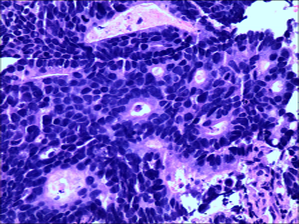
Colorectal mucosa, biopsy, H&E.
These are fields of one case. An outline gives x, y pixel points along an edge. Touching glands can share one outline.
Tumor epithelium in the picture above:
0,0 0,57 18,59 0,72 0,223 183,223 159,154 128,147 152,133 185,157 286,149 298,202 291,19 274,38 230,27 254,0
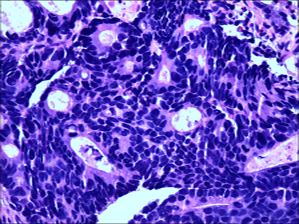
Tumor epithelium in the picture above:
23,0 34,26 0,37 0,183 27,223 96,223 142,177 179,189 128,223 298,223 298,161 243,168 251,146 298,133 298,82 249,66 253,40 220,26 250,12 148,0 126,23 97,0 63,15
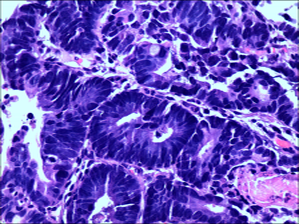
Tumor epithelium in the picture above:
2,25 3,77 12,88 25,90 29,97 36,95 38,105 50,112 40,134 46,182 39,179 28,144 22,141 26,126 14,135 7,150 8,164 0,176 0,217 7,223 16,214 27,223 49,223 44,209 63,196 72,164 86,139 100,157 147,169 176,161 178,174 196,185 243,161 261,162 274,156 246,124 207,116 209,126 163,96 136,89 112,98 109,81 95,77 79,86 75,82 82,74 79,68 44,62 31,53 33,36 42,21 51,41 66,50 82,53 101,46 91,27 111,0 52,0 49,6 46,0 28,0
65,204 67,223 87,223 94,203 107,193 117,207 113,223 135,223 140,190 130,176 124,175 120,166 96,164 85,171
117,1 116,7 107,17 103,30 108,44 114,46 118,53 126,55 123,63 131,66 131,73 140,84 161,89 169,88 177,95 192,95 203,99 211,109 223,115 225,109 237,108 275,112 279,119 298,131 298,110 284,95 284,89 261,70 245,81 237,78 226,92 215,89 210,91 206,82 192,77 187,84 156,74 154,71 164,63 168,48 149,42 132,44 133,35 125,30 127,26 124,23 132,19 131,0
149,185 142,223 247,223 246,217 221,197 198,195 190,188 173,185 164,176
172,12 175,21 203,47 207,47 208,41 217,36 230,36 235,46 242,39 246,39 252,47 263,46 267,39 264,24 252,25 247,20 242,31 211,0 179,0
Impression: adenocarcinoma.